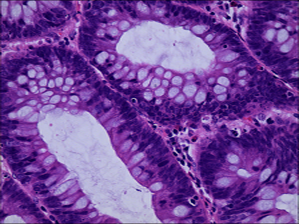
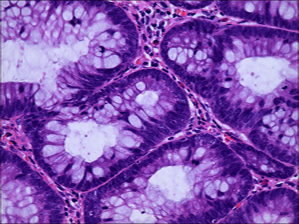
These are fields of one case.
H&E section of a colorectal biopsy at high power.
Diagnosis: low-grade intraepithelial neoplasia.